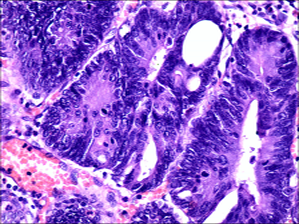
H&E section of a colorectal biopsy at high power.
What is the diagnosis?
Adenocarcinoma.